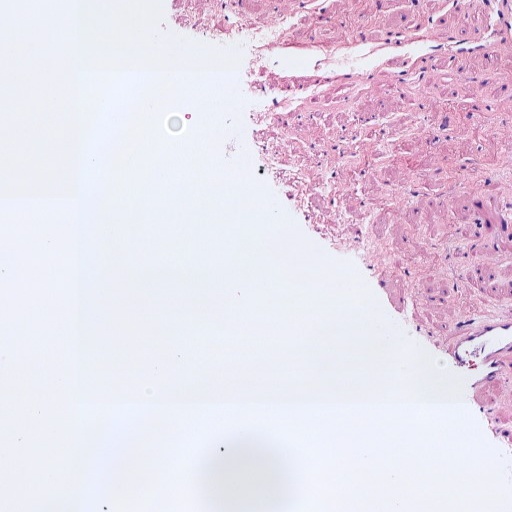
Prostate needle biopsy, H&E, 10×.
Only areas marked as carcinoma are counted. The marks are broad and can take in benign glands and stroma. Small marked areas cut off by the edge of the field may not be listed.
No carcinoma. Benign prostate.